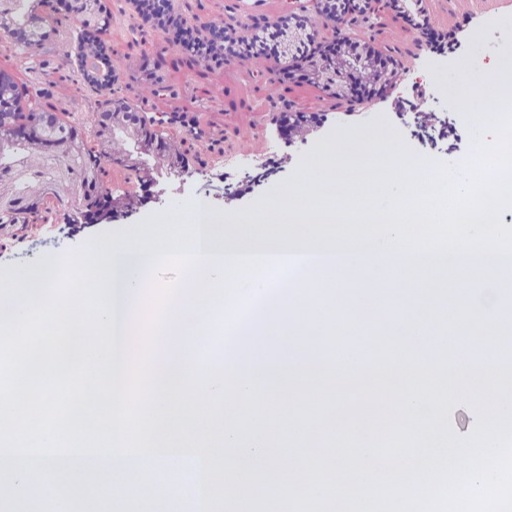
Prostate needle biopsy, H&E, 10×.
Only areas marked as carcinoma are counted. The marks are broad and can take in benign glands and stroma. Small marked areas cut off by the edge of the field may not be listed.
Adenocarcinoma, Gleason pattern 3 in about 40% and pattern 4 in about 20% of the tissue.